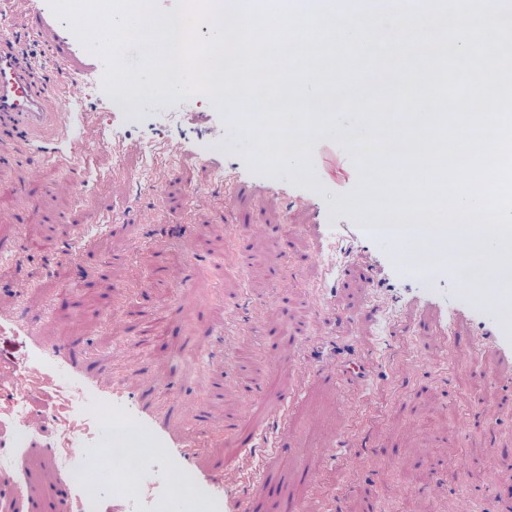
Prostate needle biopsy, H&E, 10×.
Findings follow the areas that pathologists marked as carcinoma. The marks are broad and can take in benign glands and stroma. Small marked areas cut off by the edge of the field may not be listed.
Benign prostatic tissue; no carcinoma.